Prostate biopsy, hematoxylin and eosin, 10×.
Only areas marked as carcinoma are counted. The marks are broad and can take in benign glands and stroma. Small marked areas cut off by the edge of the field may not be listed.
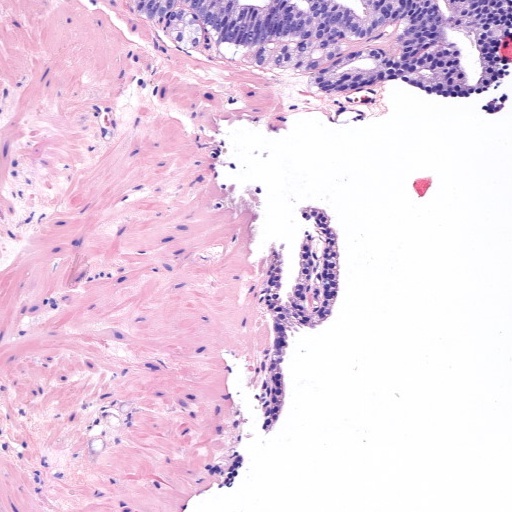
Diagnosis: adenocarcinoma
Gleason pattern 4: about 15% of the tissue
No cribriform glands.